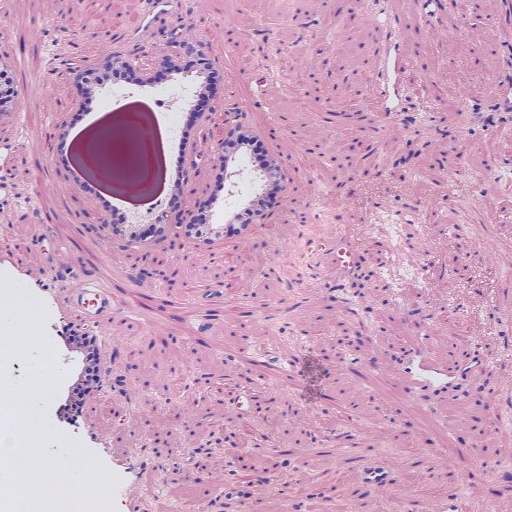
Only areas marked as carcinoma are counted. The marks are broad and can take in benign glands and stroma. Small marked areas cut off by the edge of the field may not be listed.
H&E section of a prostate core biopsy.
No carcinoma. Benign prostate.